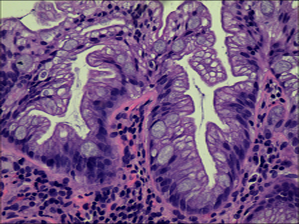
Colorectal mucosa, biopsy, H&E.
The findings are those of a serrated adenoma.